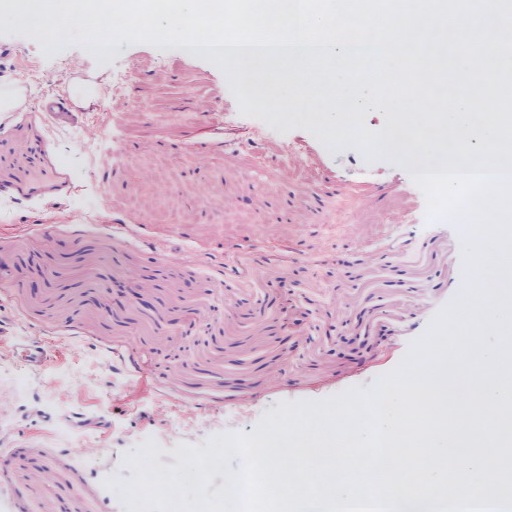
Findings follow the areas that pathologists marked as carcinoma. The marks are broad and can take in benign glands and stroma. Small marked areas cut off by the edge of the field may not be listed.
H&E section of a prostate core biopsy.
Benign prostatic tissue; no carcinoma.